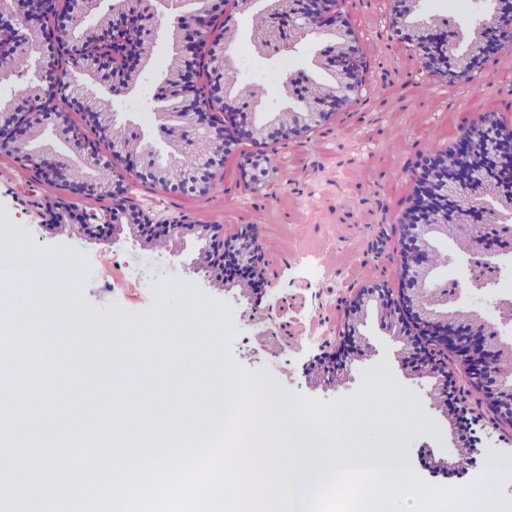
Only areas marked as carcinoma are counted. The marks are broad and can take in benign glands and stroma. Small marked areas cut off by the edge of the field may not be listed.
Prostate tissue from a needle core, H&E.
No carcinoma. Benign prostate.